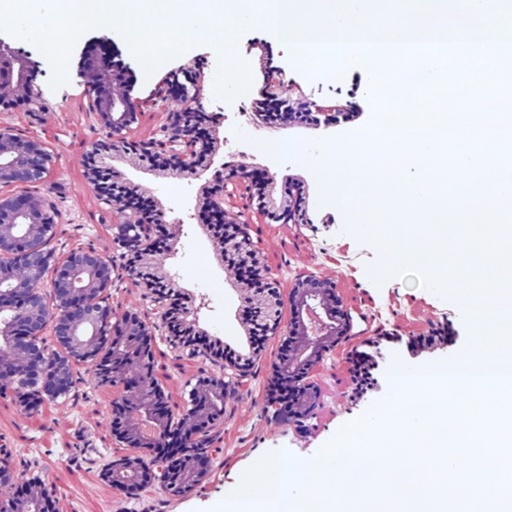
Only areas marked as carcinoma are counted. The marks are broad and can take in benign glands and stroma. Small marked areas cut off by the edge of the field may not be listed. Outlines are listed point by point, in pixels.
Prostate needle biopsy, H&E, 10×.
Diagnosis: adenocarcinoma
Gleason pattern 3: about 50% of the tissue
Pattern 3:
0,51 0,511 173,511 233,445 325,408 344,380 350,309 312,279 277,371 230,390 167,367 114,272 74,244 74,153 86,144 68,122 132,131 137,108 117,61 79,48 74,87 48,96 34,53